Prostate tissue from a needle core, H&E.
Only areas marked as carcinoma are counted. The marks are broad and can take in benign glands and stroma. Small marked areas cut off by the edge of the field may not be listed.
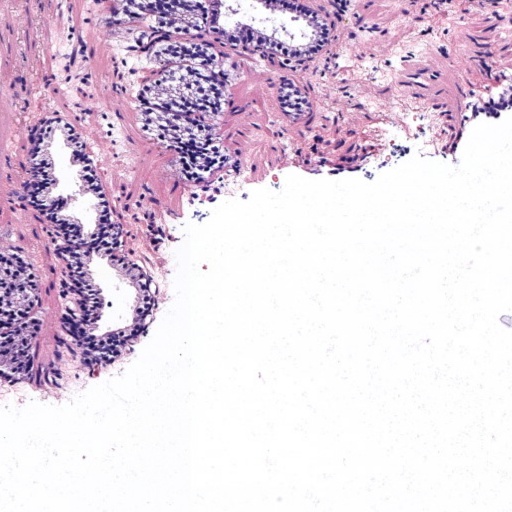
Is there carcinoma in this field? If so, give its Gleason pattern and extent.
Yes: adenocarcinoma, Gleason pattern 4.
Pattern 4 in under 5% of the tissue.